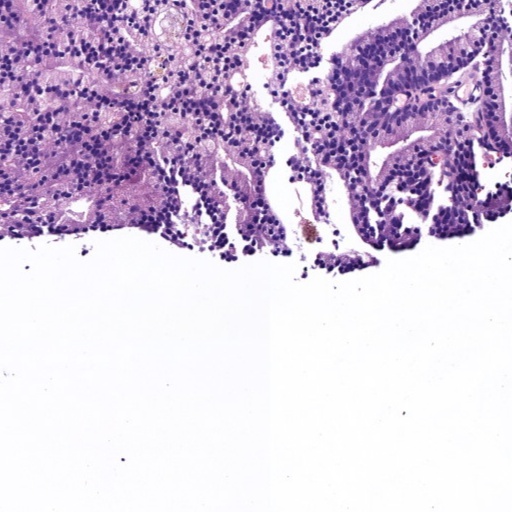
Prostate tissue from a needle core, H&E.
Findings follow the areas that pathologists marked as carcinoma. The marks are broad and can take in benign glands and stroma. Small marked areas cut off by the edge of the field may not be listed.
Prostatic adenocarcinoma, Gleason pattern 4 in about 30% of the tissue.
Cribriform glands are present.